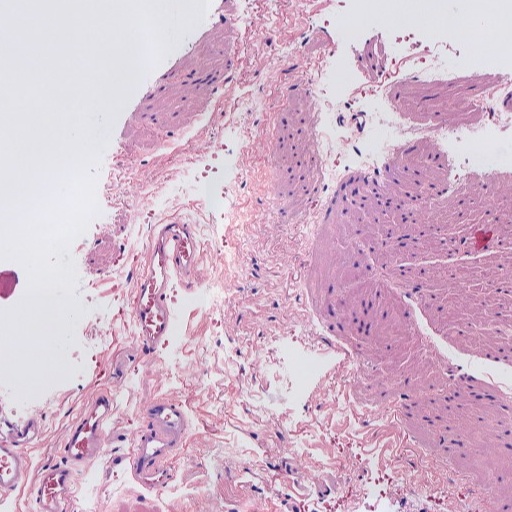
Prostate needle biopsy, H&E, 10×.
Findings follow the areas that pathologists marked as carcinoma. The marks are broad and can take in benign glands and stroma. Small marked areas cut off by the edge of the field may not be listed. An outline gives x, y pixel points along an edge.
Benign prostatic tissue; no carcinoma.